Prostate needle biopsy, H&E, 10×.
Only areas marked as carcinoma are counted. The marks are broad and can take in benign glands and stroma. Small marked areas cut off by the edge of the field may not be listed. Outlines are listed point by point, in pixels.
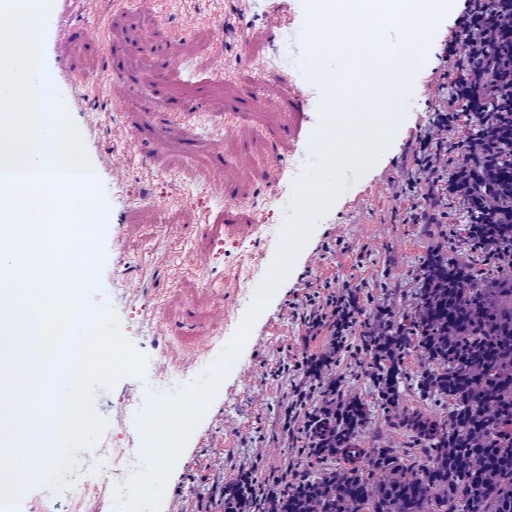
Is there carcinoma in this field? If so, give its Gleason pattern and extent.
Yes: adenocarcinoma of the prostate, Gleason pattern 5.
Pattern 5 in about 40% of the tissue.
Pattern 5:
(511, 0) (497, 0) (461, 144) (402, 257) (192, 511) (511, 511)